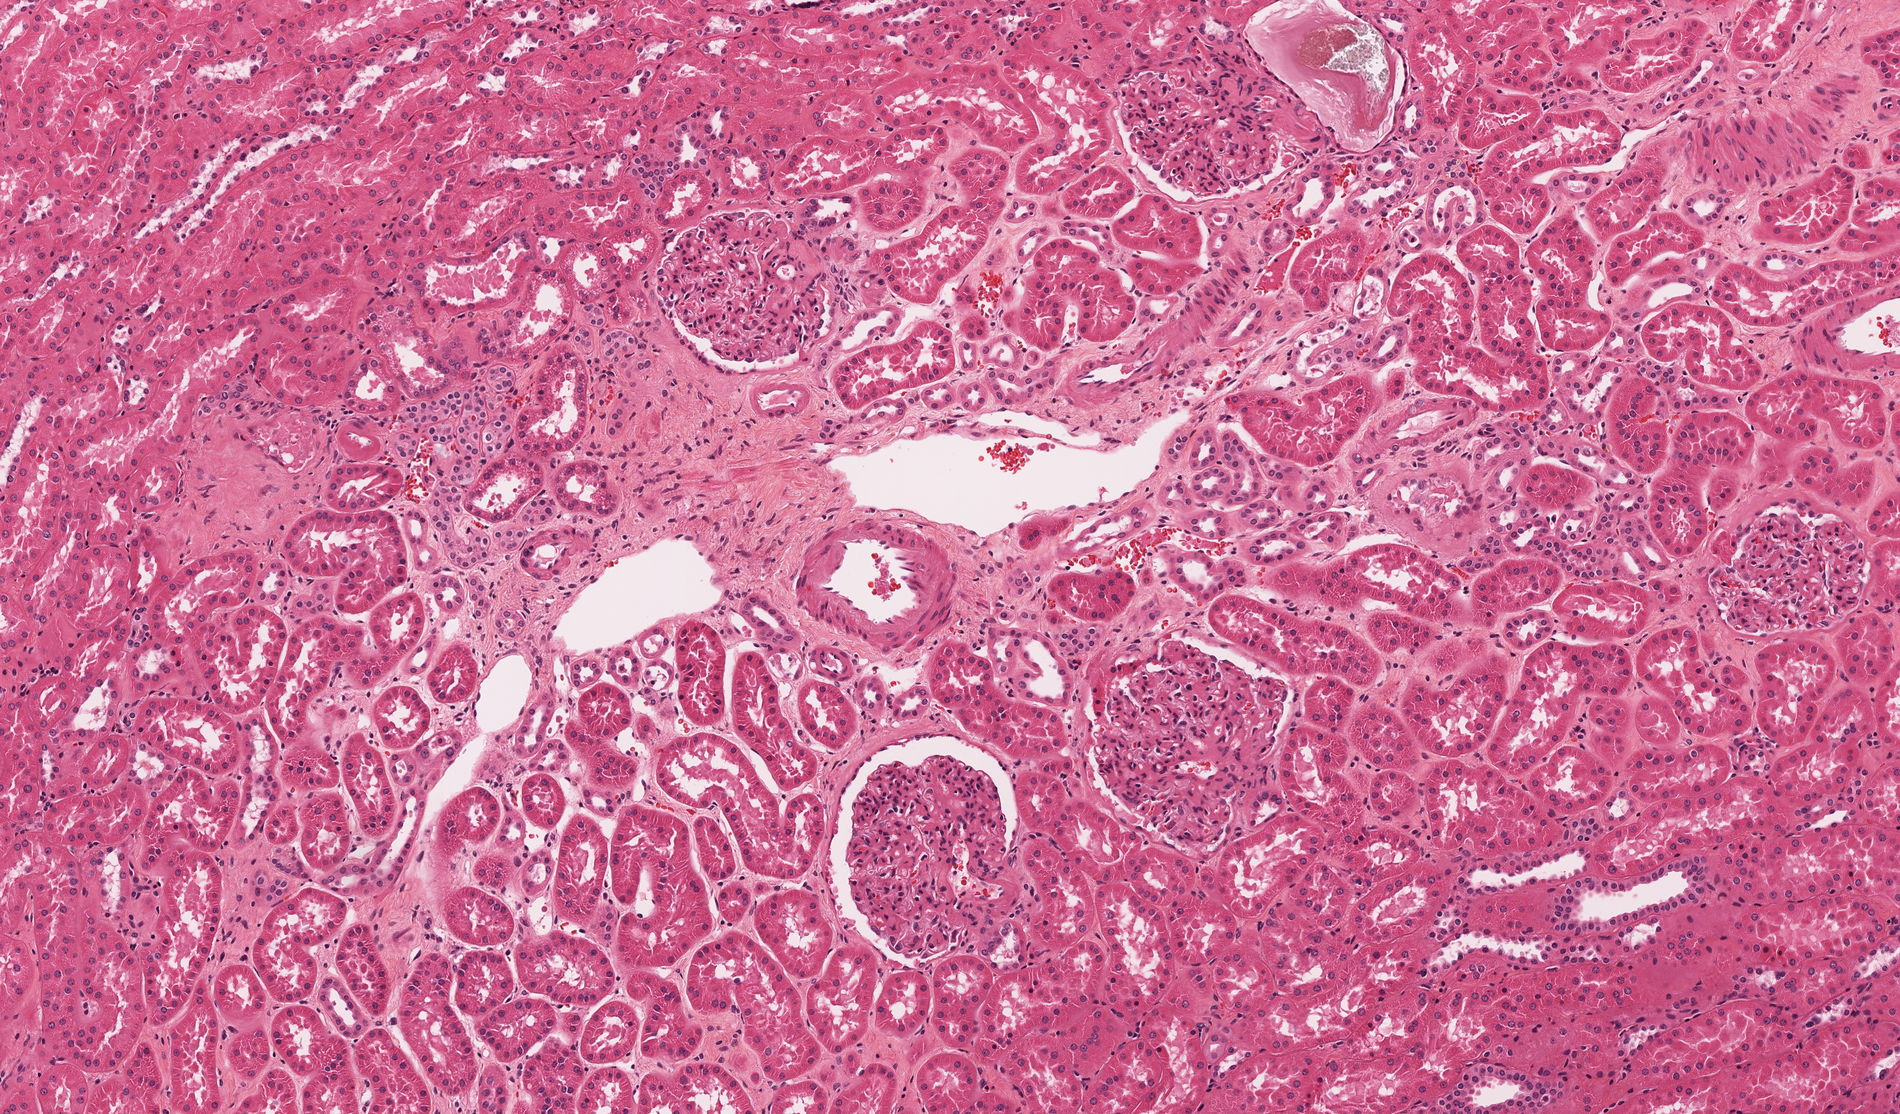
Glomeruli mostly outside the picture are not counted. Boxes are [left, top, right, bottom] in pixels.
Renal histology, H&E.
Non-sclerosed glomerulus: [653, 208, 844, 376]
Non-sclerosed glomerulus: [820, 725, 1025, 973]
Non-sclerosed glomerulus: [1081, 623, 1302, 858]
Non-sclerosed glomerulus: [1111, 60, 1288, 205]
Non-sclerosed glomerulus: [1703, 499, 1875, 641]
5 glomeruli, none sclerotic.